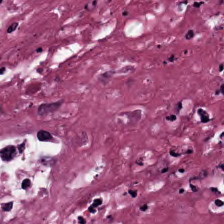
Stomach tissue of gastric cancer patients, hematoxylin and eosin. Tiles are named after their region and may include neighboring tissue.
Debris.
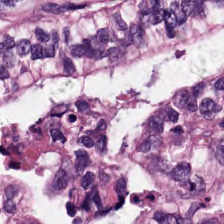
Tumor epithelium.
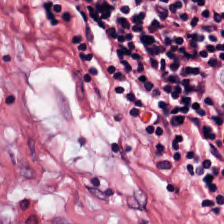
Lymphocyte aggregate.
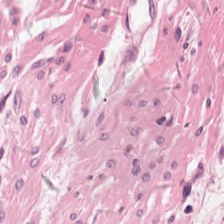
Muscle.
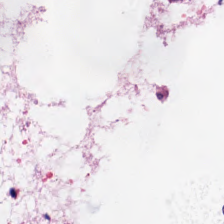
Mucus.
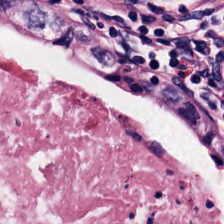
Debris.
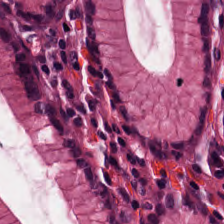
Normal mucosa.
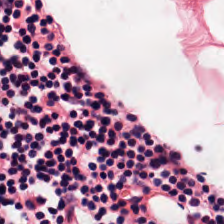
Lymphocyte aggregate.